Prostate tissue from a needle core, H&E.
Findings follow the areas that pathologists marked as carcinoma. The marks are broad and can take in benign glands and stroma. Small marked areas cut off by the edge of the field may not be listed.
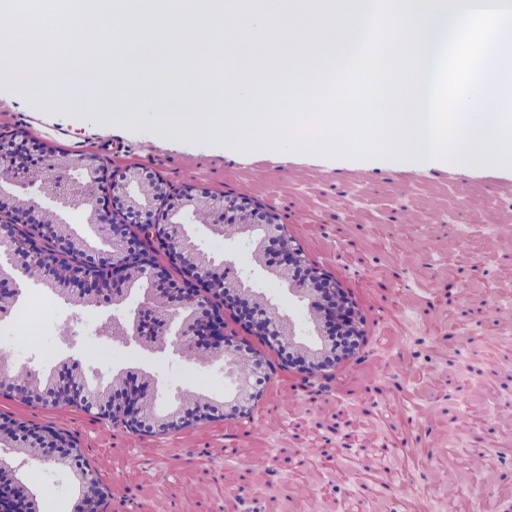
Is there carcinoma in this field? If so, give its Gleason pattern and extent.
No carcinoma. Benign prostate.